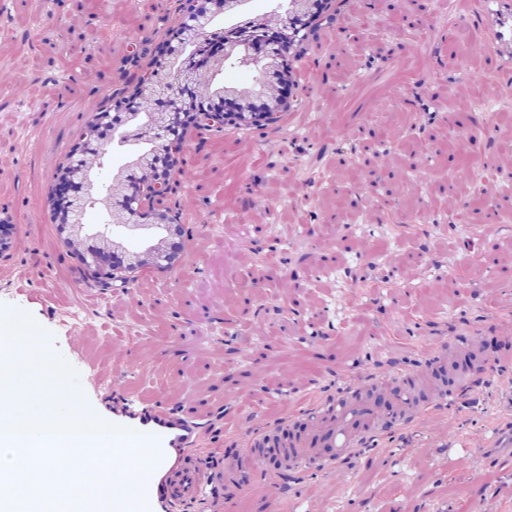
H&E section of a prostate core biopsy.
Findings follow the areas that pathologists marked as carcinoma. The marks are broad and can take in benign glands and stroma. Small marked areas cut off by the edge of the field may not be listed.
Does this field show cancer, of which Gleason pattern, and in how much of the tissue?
Benign prostatic tissue; no carcinoma.